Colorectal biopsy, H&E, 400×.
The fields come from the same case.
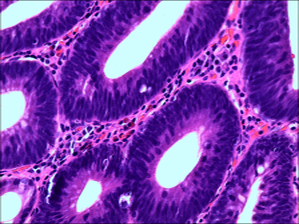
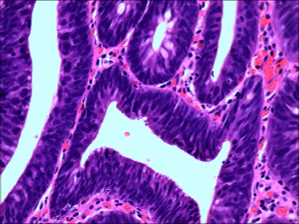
This is high-grade dysplasia (intraepithelial neoplasia).